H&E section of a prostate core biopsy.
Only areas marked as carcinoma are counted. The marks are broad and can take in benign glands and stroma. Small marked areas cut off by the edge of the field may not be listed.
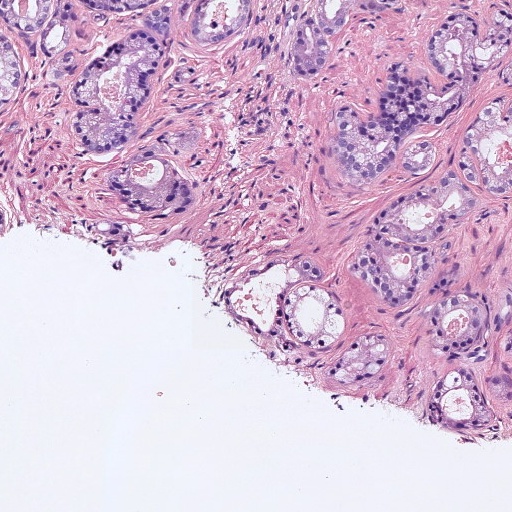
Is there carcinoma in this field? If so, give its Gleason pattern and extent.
Yes: adenocarcinoma, Gleason pattern 3.
Pattern 3 in about 55% of the tissue.